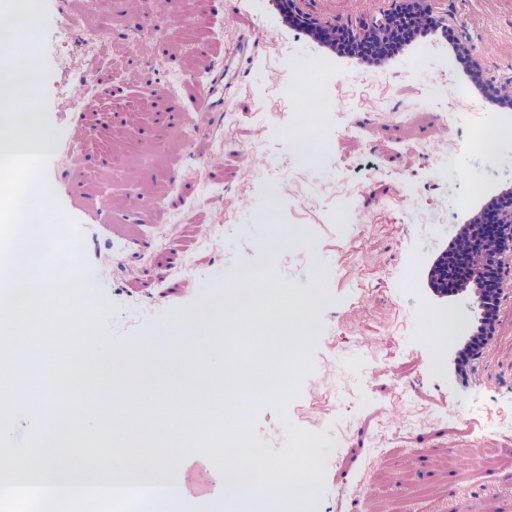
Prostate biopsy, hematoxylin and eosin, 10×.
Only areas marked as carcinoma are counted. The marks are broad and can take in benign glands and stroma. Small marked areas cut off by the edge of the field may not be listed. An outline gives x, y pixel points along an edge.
No carcinoma. Benign prostate.